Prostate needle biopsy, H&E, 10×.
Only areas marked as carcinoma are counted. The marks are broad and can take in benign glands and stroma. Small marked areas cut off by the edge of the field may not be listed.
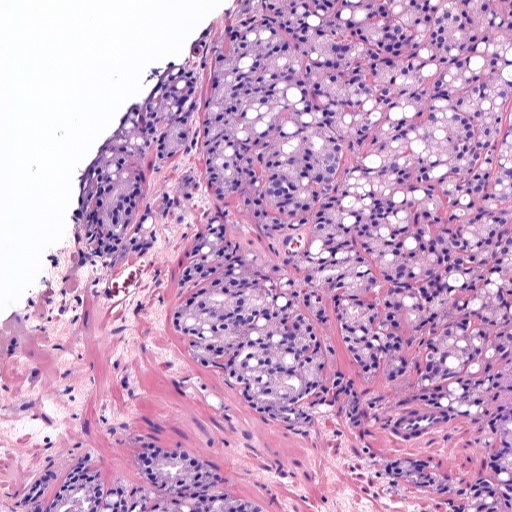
Adenocarcinoma of the prostate, Gleason pattern 4 in about 75% of the tissue.
No cribriform glands.